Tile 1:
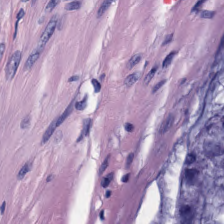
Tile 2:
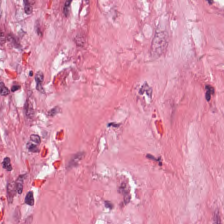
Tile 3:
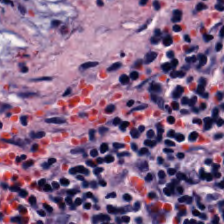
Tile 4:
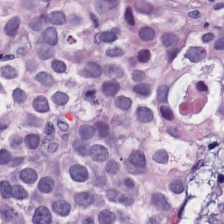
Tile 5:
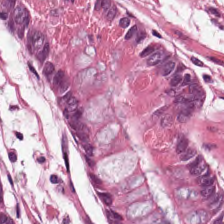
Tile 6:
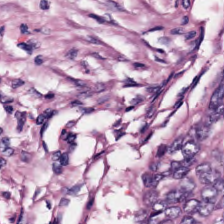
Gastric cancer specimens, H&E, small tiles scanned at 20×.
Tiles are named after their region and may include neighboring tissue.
Tile 1: muscle.
Tile 2: stroma.
Tile 3: lymphocyte aggregate.
Tile 4: tumor epithelium.
Tile 5: normal mucosa.
Tile 6: stroma.